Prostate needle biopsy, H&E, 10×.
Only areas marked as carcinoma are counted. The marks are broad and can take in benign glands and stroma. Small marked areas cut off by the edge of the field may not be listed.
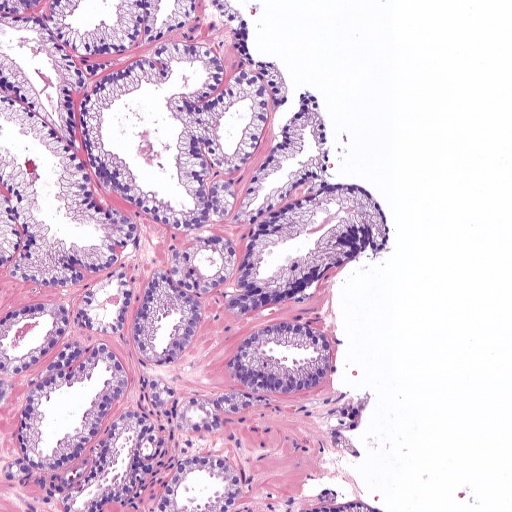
Prostatic adenocarcinoma, Gleason pattern 3 in nearly all of the tissue.